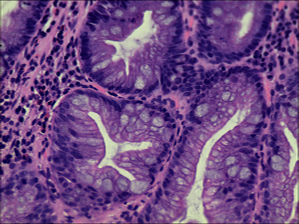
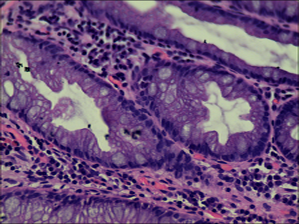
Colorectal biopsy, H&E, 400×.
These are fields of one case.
Diagnosis: serrated adenoma.